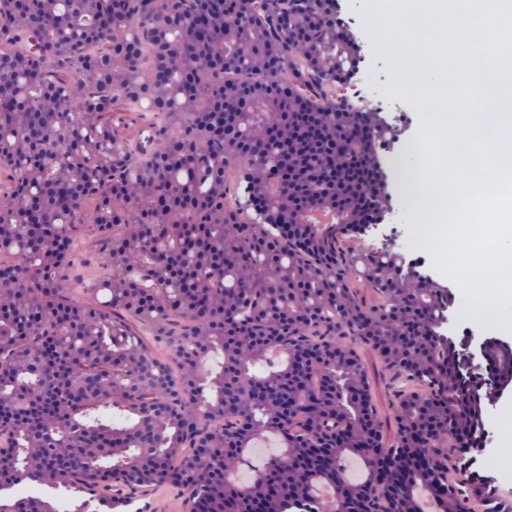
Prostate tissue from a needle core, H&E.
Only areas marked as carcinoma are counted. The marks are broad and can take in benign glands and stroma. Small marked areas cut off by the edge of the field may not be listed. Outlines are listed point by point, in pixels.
Prostatic adenocarcinoma, Gleason pattern 4 in nearly all of the tissue.
Cribriform pattern: absent.
Pattern 4:
(0, 0) (0, 511) (511, 511) (445, 305) (360, 244) (388, 181) (330, 8)